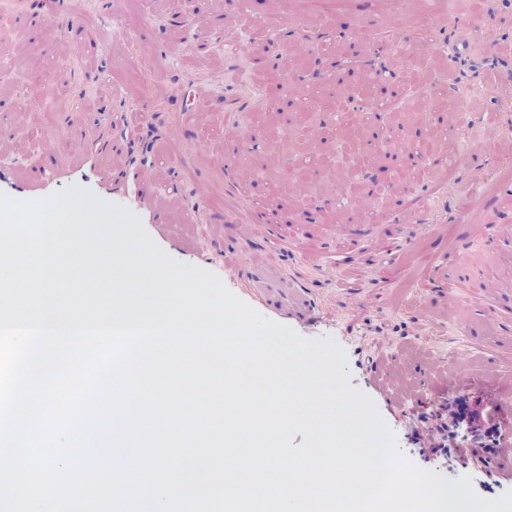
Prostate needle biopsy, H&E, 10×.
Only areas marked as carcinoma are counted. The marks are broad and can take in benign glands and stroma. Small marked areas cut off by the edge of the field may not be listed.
Benign prostatic tissue; no carcinoma.